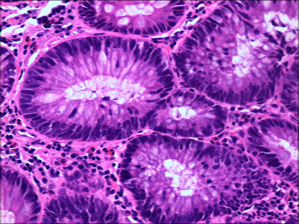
Colorectal biopsy, H&E, 400×.
The findings are those of low-grade intraepithelial neoplasia.